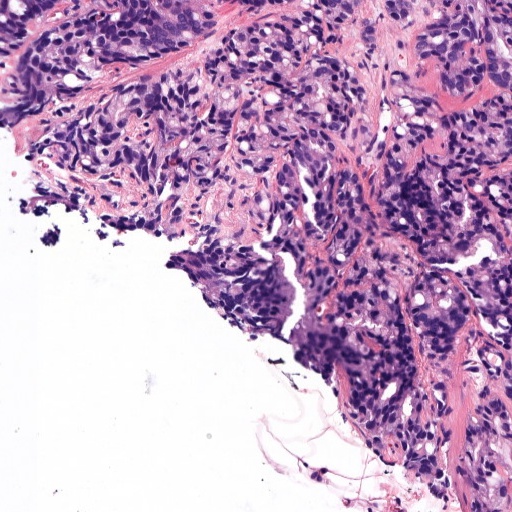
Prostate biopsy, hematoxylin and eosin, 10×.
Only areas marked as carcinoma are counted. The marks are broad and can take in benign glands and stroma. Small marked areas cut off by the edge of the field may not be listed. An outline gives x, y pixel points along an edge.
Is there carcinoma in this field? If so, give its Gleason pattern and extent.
Yes: prostatic adenocarcinoma, Gleason pattern 4.
Pattern 4 in about 20% of the tissue.
Cribriform pattern: absent.
Pattern 4:
(386, 182) (379, 204) (386, 223) (414, 254) (439, 269) (414, 285) (406, 298) (405, 316) (424, 355) (435, 365) (448, 364) (471, 319) (511, 348) (511, 254) (488, 229) (469, 185) (477, 171) (419, 162)
(435, 0) (409, 37) (413, 58) (436, 64) (435, 88) (442, 96) (463, 96) (484, 78) (491, 85) (469, 109) (445, 119) (443, 155) (461, 167) (492, 165) (511, 153) (511, 0)
(490, 389) (469, 408) (460, 425) (459, 482) (474, 511) (509, 511) (511, 411) (501, 391)